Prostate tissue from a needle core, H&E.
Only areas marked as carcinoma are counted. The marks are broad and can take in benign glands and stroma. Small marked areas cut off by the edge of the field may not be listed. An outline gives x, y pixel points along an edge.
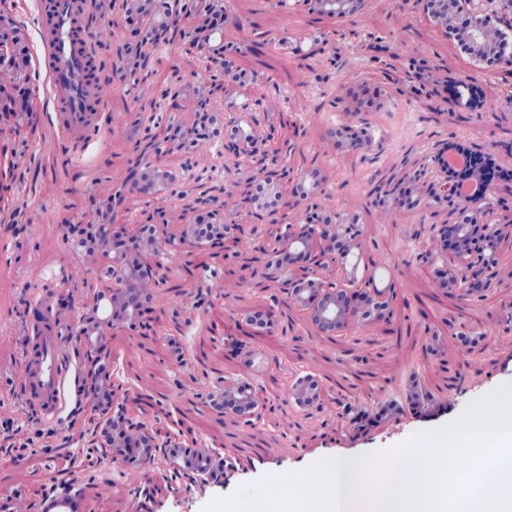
Adenocarcinoma, Gleason pattern 4 in nearly all of the tissue.
Pattern 4:
(0, 0) (0, 511) (172, 511) (279, 433) (374, 433) (511, 352) (511, 0)